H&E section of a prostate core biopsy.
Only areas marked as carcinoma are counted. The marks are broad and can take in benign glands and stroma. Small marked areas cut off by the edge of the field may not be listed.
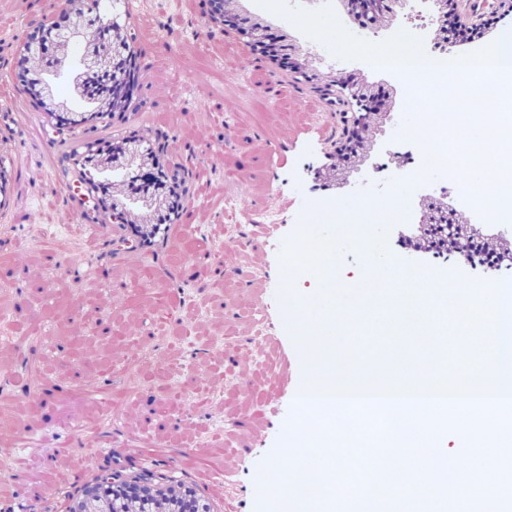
No carcinoma. Benign prostate.